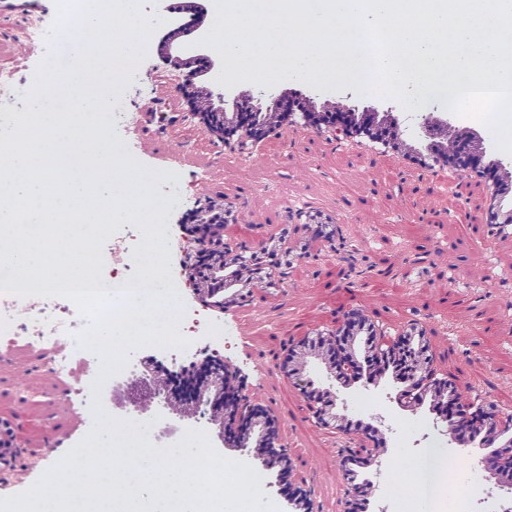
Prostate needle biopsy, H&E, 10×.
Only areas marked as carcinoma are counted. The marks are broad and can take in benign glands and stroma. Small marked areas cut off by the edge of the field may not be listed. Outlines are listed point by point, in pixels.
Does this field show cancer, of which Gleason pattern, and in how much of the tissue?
Benign prostatic tissue; no carcinoma.